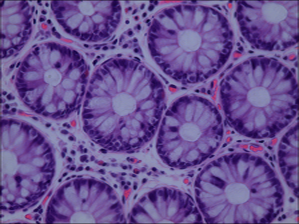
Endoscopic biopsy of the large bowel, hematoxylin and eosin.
The tissue shows bland colorectal crypts without dysplasia.